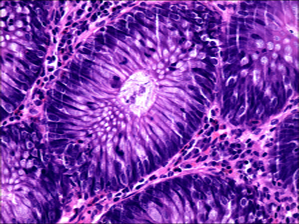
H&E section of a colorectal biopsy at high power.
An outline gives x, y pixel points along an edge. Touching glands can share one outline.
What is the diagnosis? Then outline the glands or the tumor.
Low-grade intraepithelial neoplasia.
Glands:
48,0 0,0 0,120 40,73 48,46
266,0 240,0 224,31 202,6 142,2 90,35 47,100 48,142 32,123 0,127 0,223 56,223 74,185 135,183 188,141 215,98 235,125 277,113 298,71 252,81 246,40
255,202 258,193 250,186 218,175 187,174 149,185 113,205 98,223 271,223
286,116 278,126 269,164 274,180 281,179 298,188 298,114